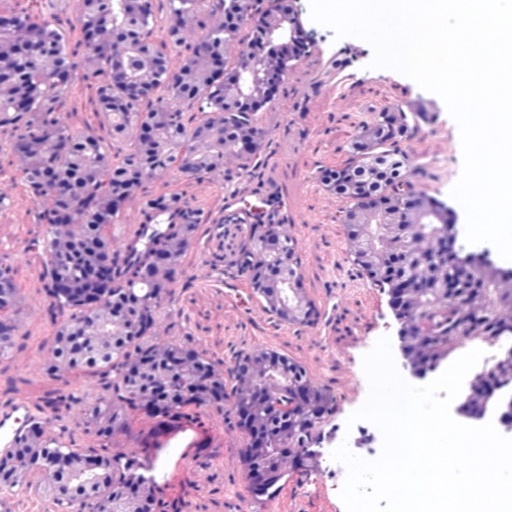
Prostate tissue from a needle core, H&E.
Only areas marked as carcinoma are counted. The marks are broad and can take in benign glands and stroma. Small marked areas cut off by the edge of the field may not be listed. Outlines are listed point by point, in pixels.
Diagnosis: adenocarcinoma
Gleason pattern 4: about 5% of the tissue
Pattern 4:
(178, 0) (87, 0) (97, 20) (82, 32) (76, 71) (84, 82) (108, 86) (92, 104) (118, 138) (139, 131) (154, 101) (183, 67) (185, 53) (172, 33)